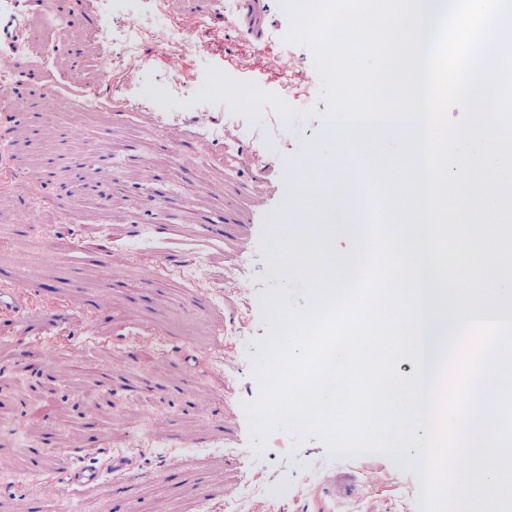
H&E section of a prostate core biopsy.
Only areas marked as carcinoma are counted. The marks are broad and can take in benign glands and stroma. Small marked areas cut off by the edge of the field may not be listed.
Benign prostatic tissue; no carcinoma.